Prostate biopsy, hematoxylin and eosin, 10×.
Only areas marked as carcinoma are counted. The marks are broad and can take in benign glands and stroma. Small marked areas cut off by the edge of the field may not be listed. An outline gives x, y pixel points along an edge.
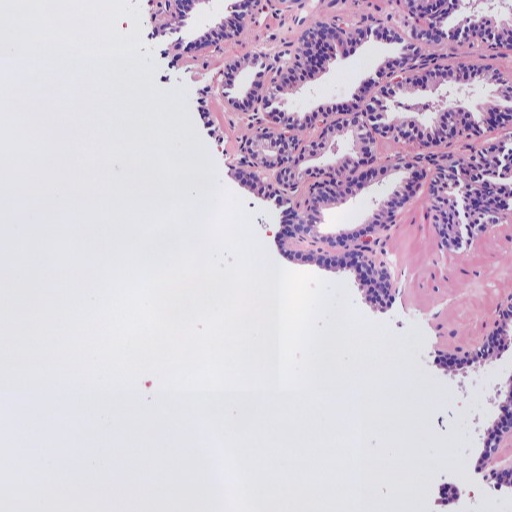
Benign prostatic tissue; no carcinoma.